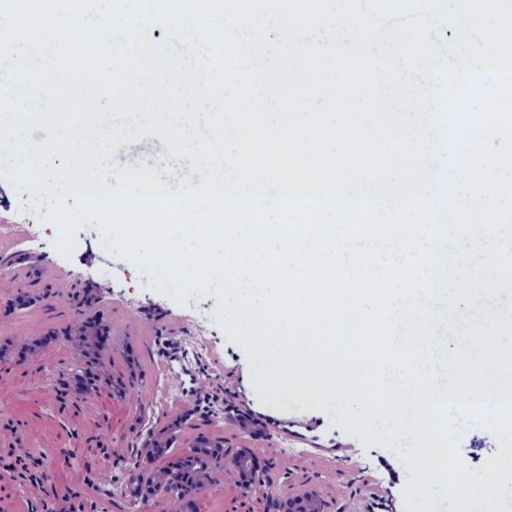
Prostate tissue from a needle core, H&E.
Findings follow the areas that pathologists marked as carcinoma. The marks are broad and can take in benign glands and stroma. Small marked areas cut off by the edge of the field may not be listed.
Diagnosis: adenocarcinoma of the prostate
Gleason pattern 5: about 10% of the tissue